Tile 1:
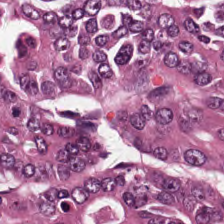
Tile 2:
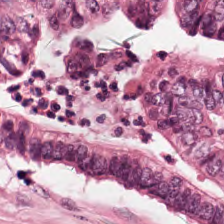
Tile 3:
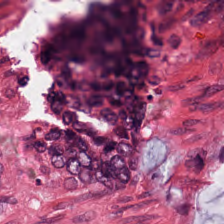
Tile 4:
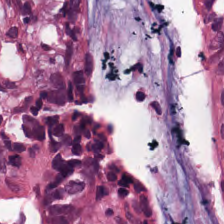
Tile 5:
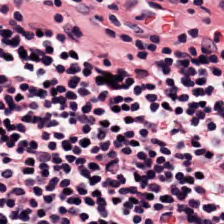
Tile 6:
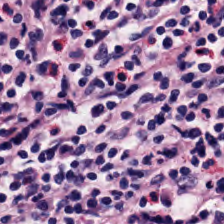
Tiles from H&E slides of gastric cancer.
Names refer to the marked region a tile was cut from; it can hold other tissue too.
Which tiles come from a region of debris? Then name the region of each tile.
None of them.
Tile 1: tumor epithelium.
Tile 2: tumor epithelium.
Tile 3: tumor epithelium.
Tile 4: tumor epithelium.
Tile 5: lymphocyte aggregate.
Tile 6: lymphocyte aggregate.